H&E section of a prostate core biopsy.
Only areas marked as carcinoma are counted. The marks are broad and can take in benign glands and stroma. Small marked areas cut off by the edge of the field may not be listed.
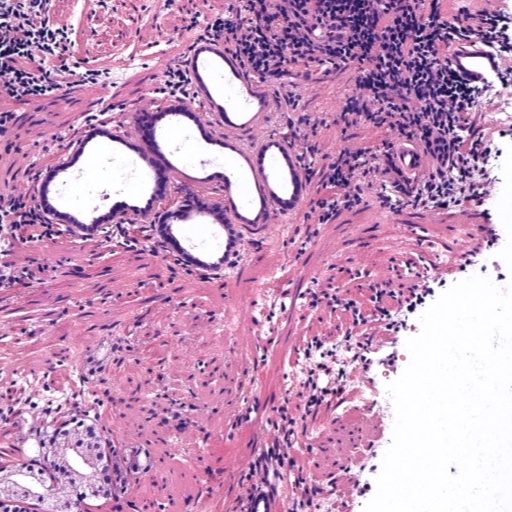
Prostatic adenocarcinoma, Gleason pattern 4 in about 5% of the tissue.